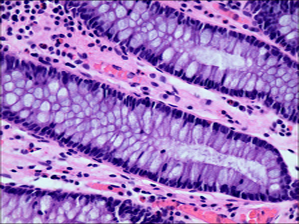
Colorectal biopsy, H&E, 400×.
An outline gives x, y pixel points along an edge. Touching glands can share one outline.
Crypts:
0,51 0,119 166,185 298,199 298,180 263,140
0,186 2,223 183,223 151,215 130,200
69,0 87,27 159,69 231,95 257,95 298,121 298,62 275,46 185,18 155,0
250,0 255,19 264,27 264,33 284,44 292,54 298,51 298,0
The tissue shows benign colorectal glands without dysplasia.